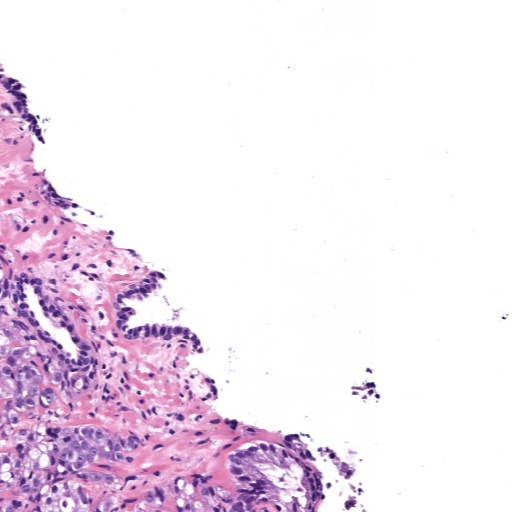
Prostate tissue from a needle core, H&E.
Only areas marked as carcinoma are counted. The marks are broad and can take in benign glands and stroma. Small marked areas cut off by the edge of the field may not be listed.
Prostatic adenocarcinoma, Gleason pattern 4 in about 20% of the tissue.